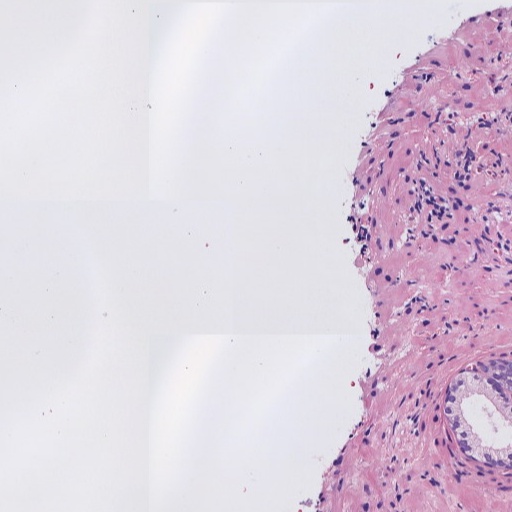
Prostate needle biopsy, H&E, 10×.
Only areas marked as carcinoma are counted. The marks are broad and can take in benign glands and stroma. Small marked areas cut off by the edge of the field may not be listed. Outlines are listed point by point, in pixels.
No carcinoma. Benign prostate.